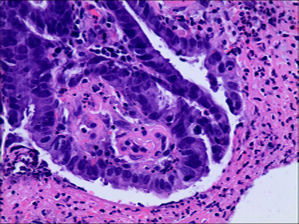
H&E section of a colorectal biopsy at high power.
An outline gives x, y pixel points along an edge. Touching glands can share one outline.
Impression: adenocarcinoma.
Tumor epithelium:
0,0 0,148 31,127 92,179 114,172 170,190 200,164 186,119 219,161 240,100 224,74 232,62 207,41 177,37 144,0